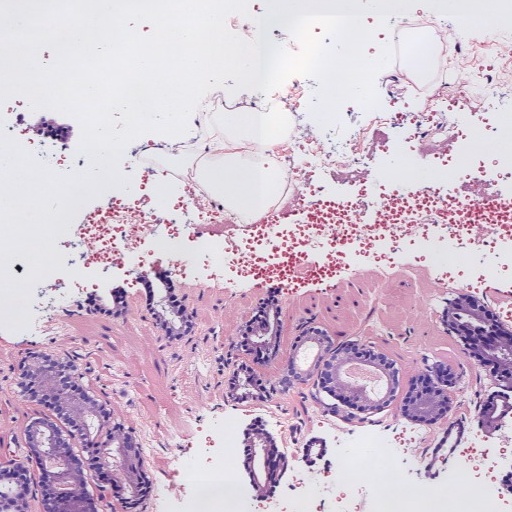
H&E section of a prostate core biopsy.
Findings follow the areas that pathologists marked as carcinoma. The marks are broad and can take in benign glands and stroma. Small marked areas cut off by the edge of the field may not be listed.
Diagnosis: adenocarcinoma
Gleason pattern 3: about 60% of the tissue